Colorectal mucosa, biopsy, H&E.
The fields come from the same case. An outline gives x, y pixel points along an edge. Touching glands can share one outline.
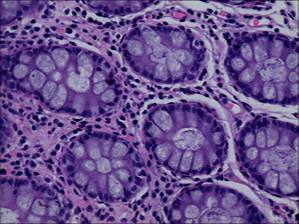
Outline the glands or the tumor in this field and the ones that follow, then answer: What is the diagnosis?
Crypts in the picture above:
0,56 0,83 31,94 54,110 94,116 116,108 124,93 122,79 105,58 81,47 47,45
0,175 0,223 84,223 79,208 54,184 37,185 29,179
64,144 62,159 69,177 85,193 104,202 129,201 146,186 146,162 123,138 86,130
120,41 131,69 154,83 182,82 199,75 198,63 204,56 204,45 196,34 182,26 148,25 140,31 135,28
149,109 142,132 158,163 185,175 207,174 223,164 225,135 207,107 198,102 175,102
168,214 170,223 269,223 238,192 221,185 185,187
234,33 225,58 231,85 262,102 298,103 298,45 276,32
239,127 234,138 235,163 245,178 275,196 298,196 298,126 258,116
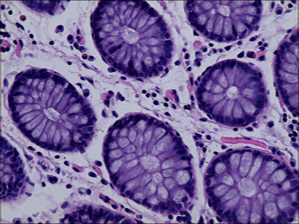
Crypts in the picture above:
0,136 0,198 8,200 16,195 24,175 16,149
17,74 8,101 21,131 45,149 83,152 95,121 88,102 52,70 39,68
60,219 60,223 142,223 129,216 104,209 93,209 86,205
99,0 91,15 91,28 103,60 131,76 163,72 171,42 161,15 145,0
116,121 103,141 112,184 123,196 163,215 187,210 194,184 191,155 177,132 145,114 128,113
185,0 190,23 218,42 241,38 258,27 260,0
223,60 206,69 197,90 198,104 219,123 243,126 252,122 265,106 266,88 259,69 251,63
209,162 204,196 225,223 291,223 298,214 298,171 281,157 244,147 228,149
293,27 275,51 275,81 288,109 298,116 298,27
Benign colorectal glands without dysplasia.